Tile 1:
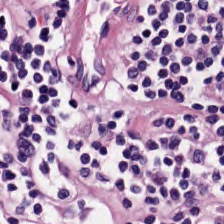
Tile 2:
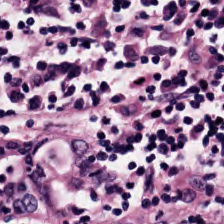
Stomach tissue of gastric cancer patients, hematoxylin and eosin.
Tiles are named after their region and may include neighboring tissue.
Tile 1: lymphocyte aggregate.
Tile 2: lymphocyte aggregate.